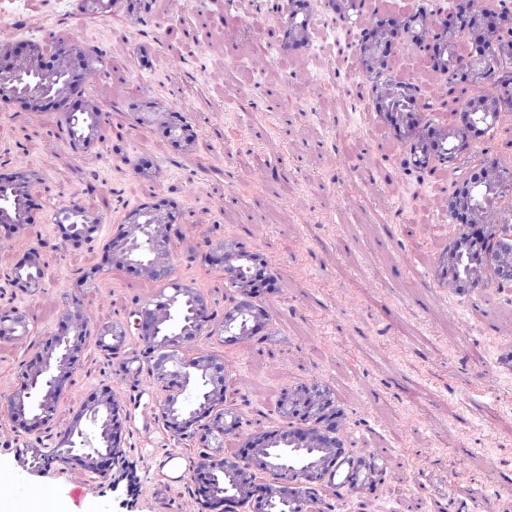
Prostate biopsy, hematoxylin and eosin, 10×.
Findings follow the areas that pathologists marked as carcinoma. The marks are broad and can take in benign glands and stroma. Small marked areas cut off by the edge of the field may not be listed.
Adenocarcinoma, Gleason pattern 3 in about 70% of the tissue.